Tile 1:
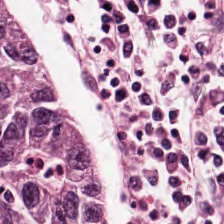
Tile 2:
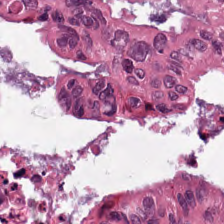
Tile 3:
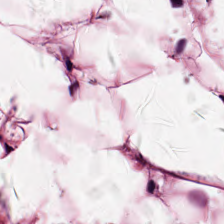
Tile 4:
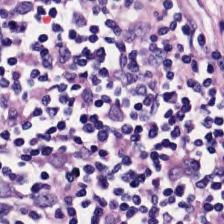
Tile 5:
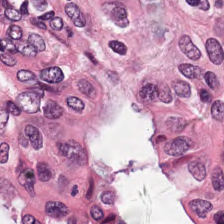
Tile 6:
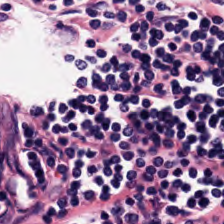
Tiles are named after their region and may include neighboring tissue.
Stomach tissue of gastric cancer patients, hematoxylin and eosin.
Tile 1: tumor epithelium.
Tile 2: tumor epithelium.
Tile 3: adipose tissue.
Tile 4: lymphocyte aggregate.
Tile 5: tumor epithelium.
Tile 6: lymphocyte aggregate.